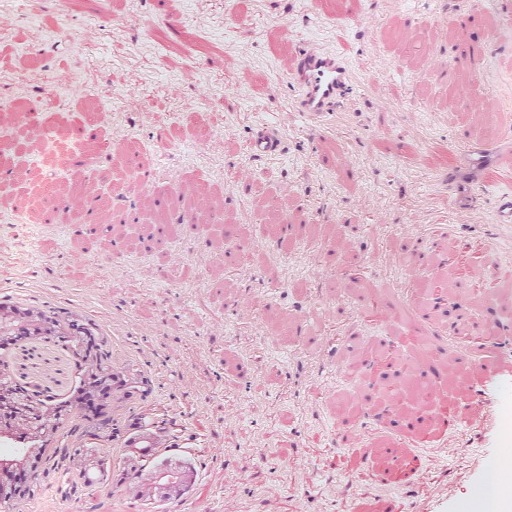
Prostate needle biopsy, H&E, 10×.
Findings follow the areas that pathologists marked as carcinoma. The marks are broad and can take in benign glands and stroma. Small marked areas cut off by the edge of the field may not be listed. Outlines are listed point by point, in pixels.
Adenocarcinoma of the prostate, Gleason pattern 4 in about 10% of the tissue.
No cribriform glands.
Pattern 4:
(0, 301) (0, 441) (20, 446) (19, 456) (0, 456) (0, 506) (25, 502) (38, 484) (47, 482) (54, 484) (56, 501) (70, 504) (111, 479) (148, 509) (181, 504) (195, 487) (187, 459) (174, 451) (164, 431) (130, 429) (139, 415) (158, 408) (149, 405) (158, 400) (154, 388) (116, 372) (94, 370) (66, 402) (40, 404) (23, 397) (5, 367) (10, 344) (59, 344) (89, 366) (103, 343) (100, 347) (88, 320) (65, 307)